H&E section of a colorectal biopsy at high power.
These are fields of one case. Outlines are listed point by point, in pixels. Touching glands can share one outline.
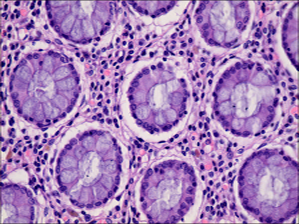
Crypts in the picture above:
0,183 0,223 32,223 33,200 31,193 11,182
48,49 21,60 10,81 18,114 41,127 68,112 80,90 79,75 64,54
46,0 48,20 61,37 84,43 109,28 107,0
109,132 85,132 73,138 57,158 59,190 80,207 98,205 112,198 122,159
161,63 139,72 127,92 136,123 151,133 168,130 185,114 188,96 184,79 177,78
128,0 137,10 152,16 166,13 173,5 173,0
191,166 167,160 148,170 142,179 141,200 150,223 176,223 192,204 195,176
200,0 195,15 202,37 210,45 233,44 249,18 246,0
246,60 220,76 213,93 214,110 224,129 257,135 272,124 277,99 271,77
260,150 241,167 239,197 248,213 260,223 282,223 298,214 298,162 276,149
291,7 286,14 285,22 282,29 282,46 291,62 298,70 298,2
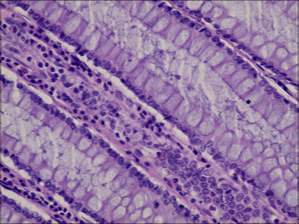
Crypts in the picture above:
0,76 0,153 96,223 197,223 85,124
0,194 0,223 46,223 42,217 35,216 27,209 18,206 12,199
19,0 53,34 199,138 223,166 298,216 298,104 216,36 160,0
170,0 221,29 263,66 298,85 298,0
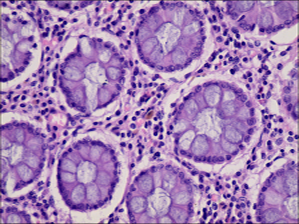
Crypts in the picture above:
10,14 0,17 0,81 10,80 26,66 32,45 32,35 25,22
31,124 15,121 0,125 0,192 2,193 9,189 19,189 36,180 40,175 45,159 43,139 33,130
0,209 0,223 30,223 29,216 23,211 8,211
46,0 49,5 56,6 59,8 76,8 80,6 86,6 92,1 92,0
99,141 75,142 58,157 58,187 72,209 84,211 99,207 111,197 118,180 113,150
90,37 79,40 61,65 59,77 68,104 83,116 111,101 124,74 122,58 111,50 111,43
189,181 169,165 151,166 140,173 127,194 131,223 186,223 191,211
194,0 160,0 142,14 135,42 144,63 171,71 188,65 198,55 204,31 194,12 197,5
242,90 224,81 206,82 185,96 173,112 178,151 211,164 234,156 248,140 255,119
225,0 227,13 243,28 276,31 298,18 298,0
298,164 291,162 266,179 254,204 261,223 298,223
295,73 285,88 286,94 284,100 288,104 288,109 292,116 298,118 298,74
Impression: normal mucosa.